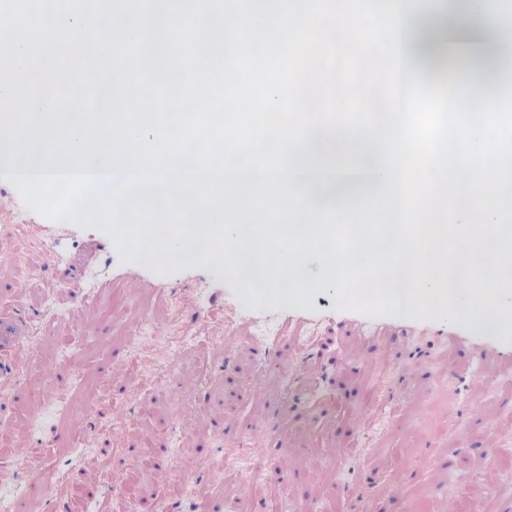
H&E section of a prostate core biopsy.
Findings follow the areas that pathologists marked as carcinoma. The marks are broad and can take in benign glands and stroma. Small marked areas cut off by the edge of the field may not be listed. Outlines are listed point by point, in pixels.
No carcinoma. Benign prostate.